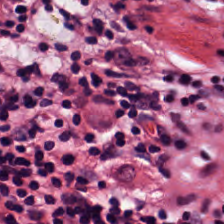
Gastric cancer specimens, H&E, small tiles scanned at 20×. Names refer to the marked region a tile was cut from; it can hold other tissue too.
Lymphocyte aggregate.
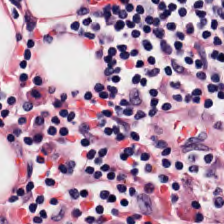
Lymphocyte aggregate.